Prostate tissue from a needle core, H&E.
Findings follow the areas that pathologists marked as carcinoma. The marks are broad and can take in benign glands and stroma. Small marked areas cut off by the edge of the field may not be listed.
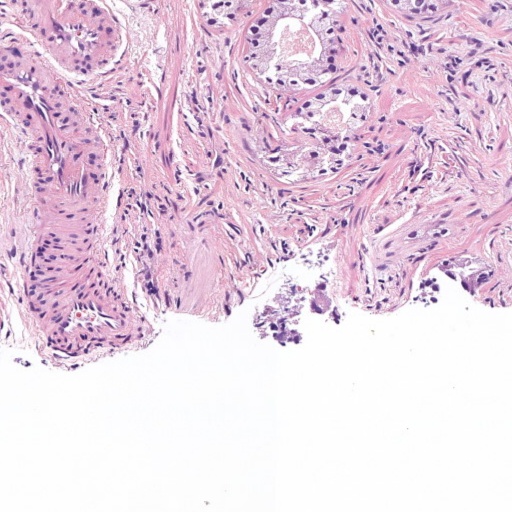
Prostatic adenocarcinoma, Gleason pattern 3 in about 40% of the tissue.